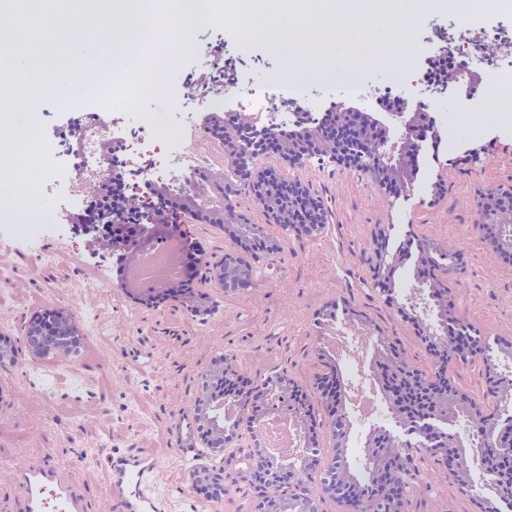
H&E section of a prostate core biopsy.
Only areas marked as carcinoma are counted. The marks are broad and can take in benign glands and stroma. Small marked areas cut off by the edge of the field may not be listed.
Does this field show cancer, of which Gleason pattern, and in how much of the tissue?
Yes: prostatic adenocarcinoma, Gleason pattern 3.
Pattern 3 in about 85% of the tissue.